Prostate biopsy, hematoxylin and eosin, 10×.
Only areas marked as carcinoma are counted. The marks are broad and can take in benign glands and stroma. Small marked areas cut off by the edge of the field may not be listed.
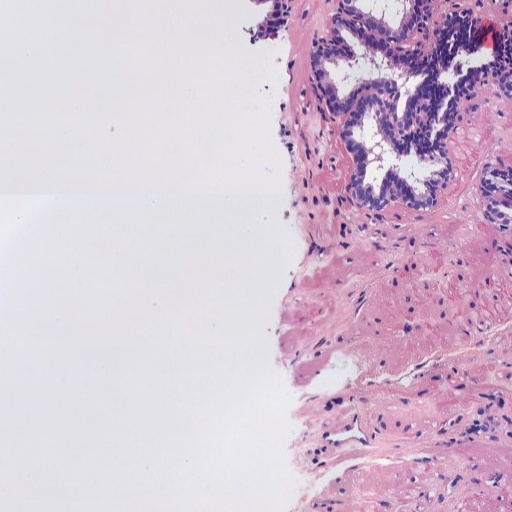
Benign prostatic tissue; no carcinoma.